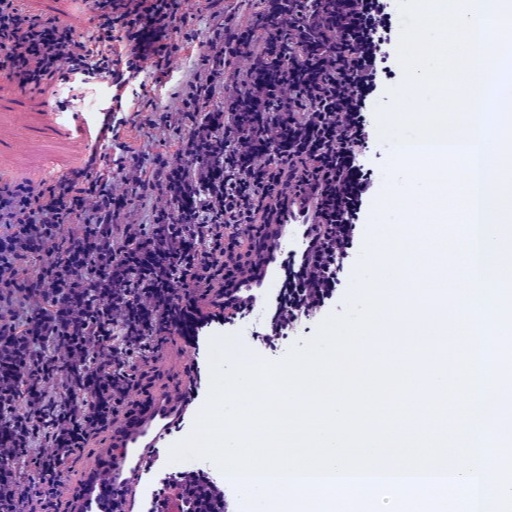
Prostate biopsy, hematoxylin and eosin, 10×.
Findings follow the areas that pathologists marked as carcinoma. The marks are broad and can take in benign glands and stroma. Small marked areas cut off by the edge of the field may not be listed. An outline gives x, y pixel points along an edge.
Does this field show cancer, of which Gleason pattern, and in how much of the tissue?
Yes: adenocarcinoma of the prostate, Gleason pattern 5.
Pattern 5 in about 25% of the tissue.
Pattern 5:
0,187 0,511 70,511 146,361 146,272 123,226